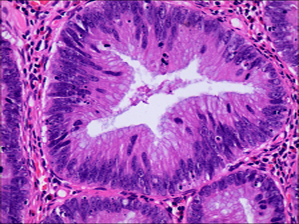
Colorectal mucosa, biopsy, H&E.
The findings are those of low-grade intraepithelial neoplasia.